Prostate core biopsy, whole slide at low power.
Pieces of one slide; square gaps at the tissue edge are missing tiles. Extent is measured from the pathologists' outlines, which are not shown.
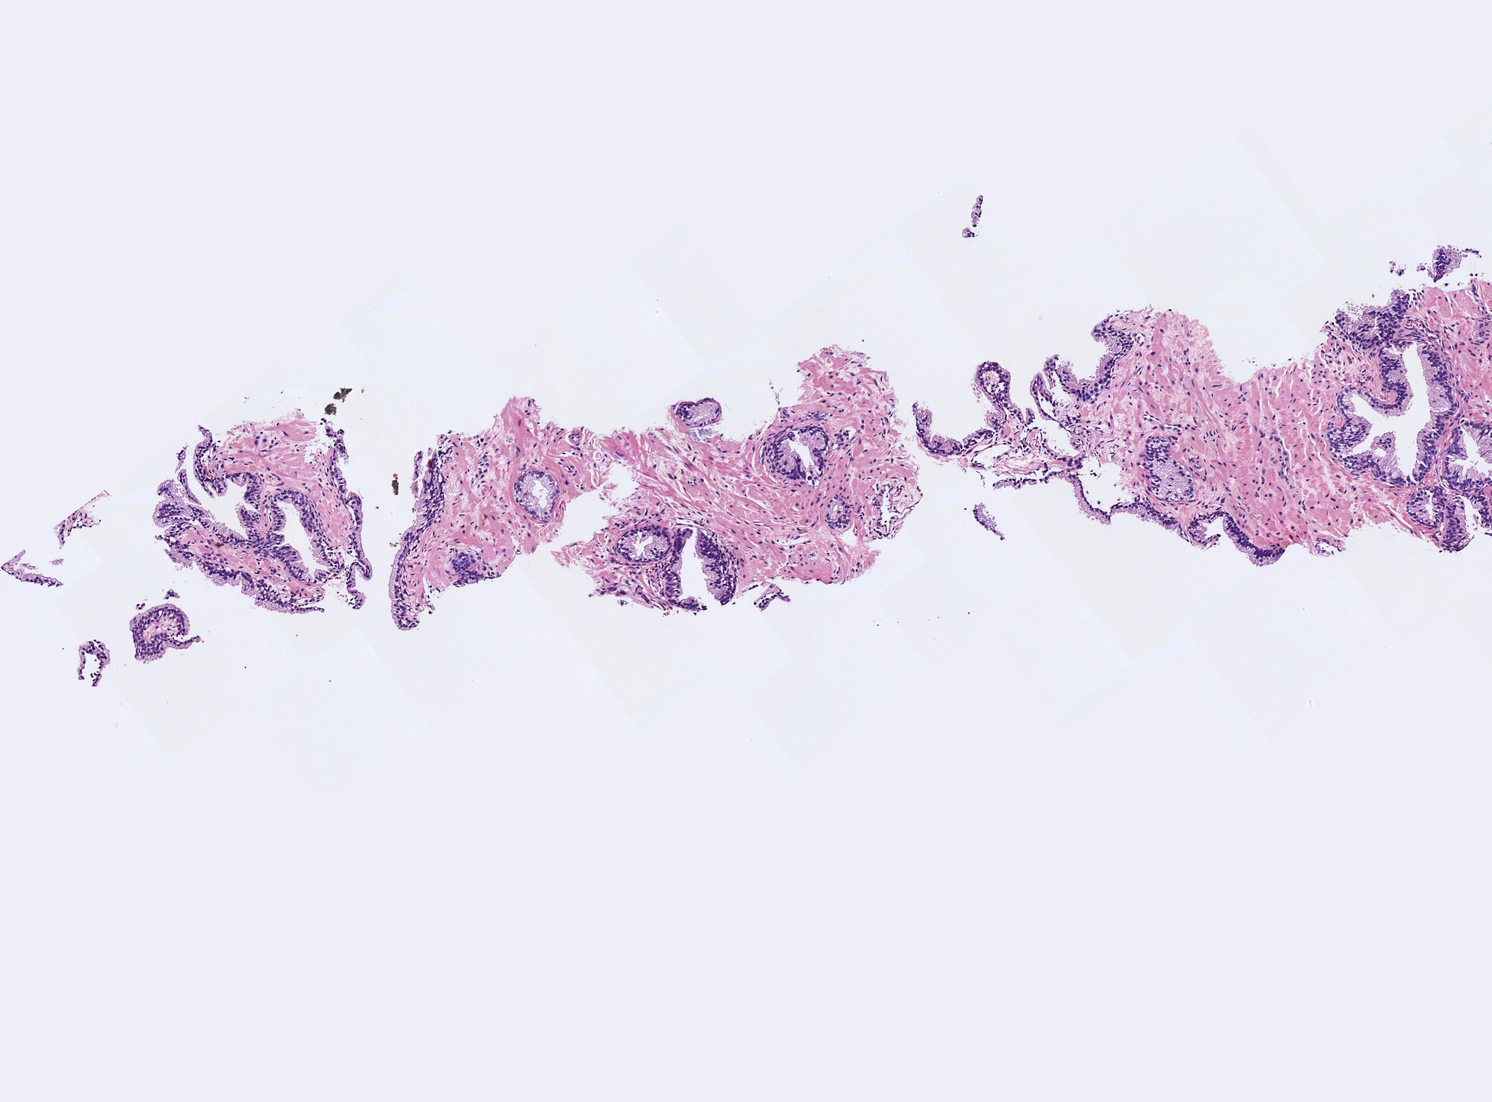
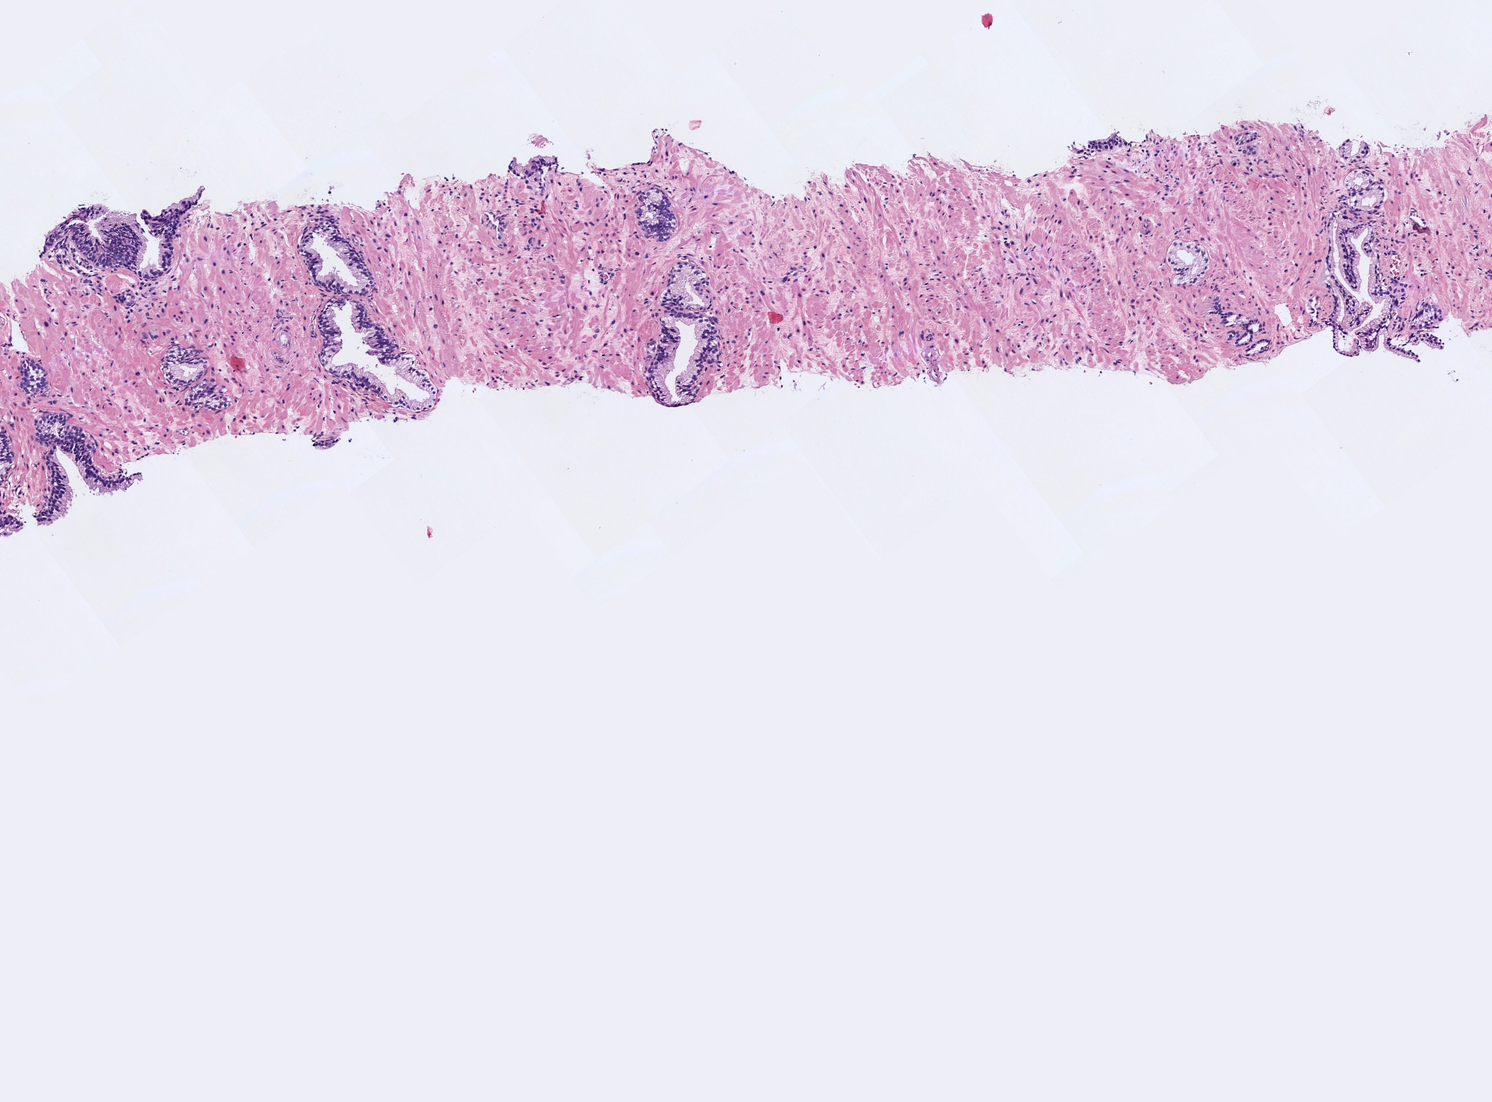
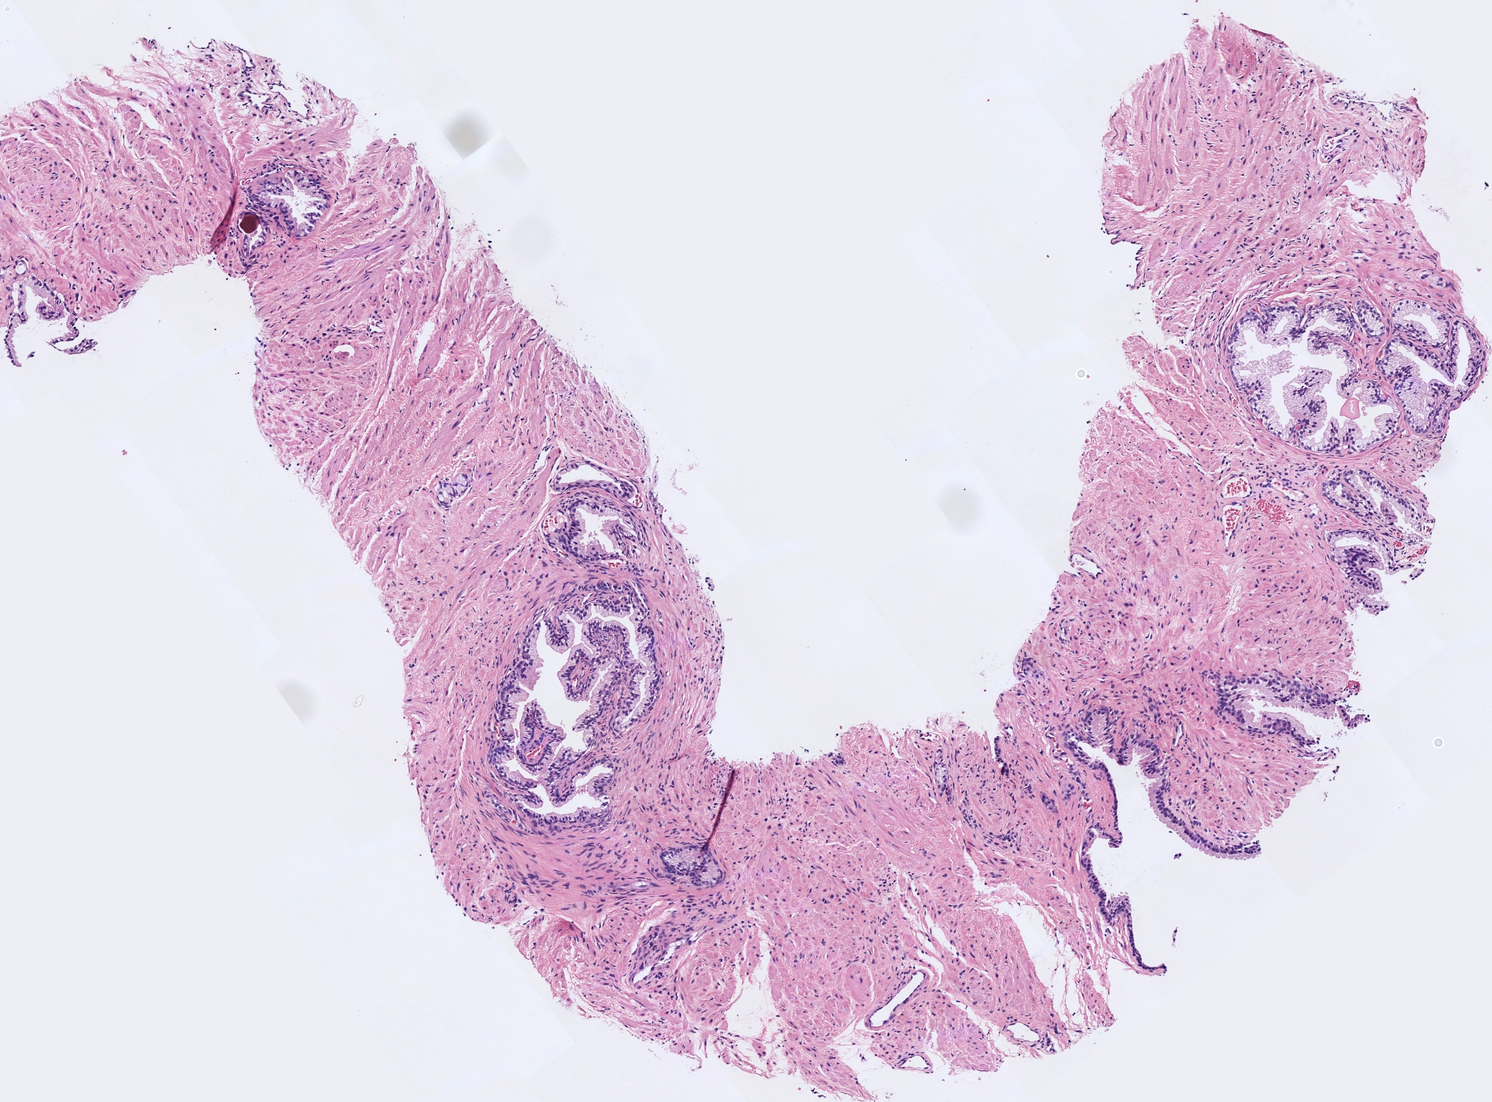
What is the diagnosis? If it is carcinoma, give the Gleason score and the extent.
Benign prostatic tissue; no carcinoma.